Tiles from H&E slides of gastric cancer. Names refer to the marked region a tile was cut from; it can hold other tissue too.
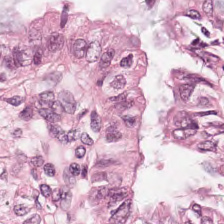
Tissue type: tumor epithelium.